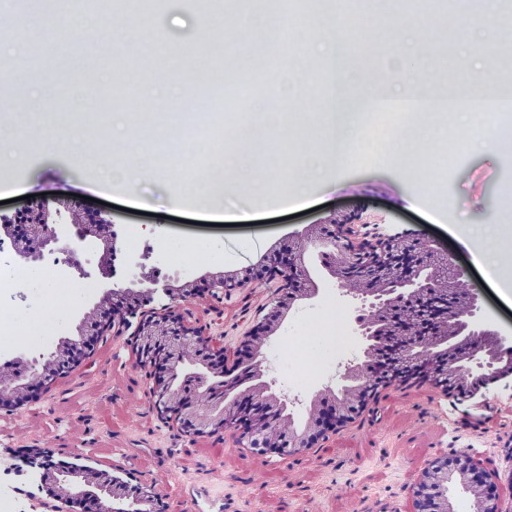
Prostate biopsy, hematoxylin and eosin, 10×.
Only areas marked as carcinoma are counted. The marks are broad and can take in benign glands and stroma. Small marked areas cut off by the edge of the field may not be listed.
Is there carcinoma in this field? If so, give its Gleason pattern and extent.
Benign prostatic tissue; no carcinoma.